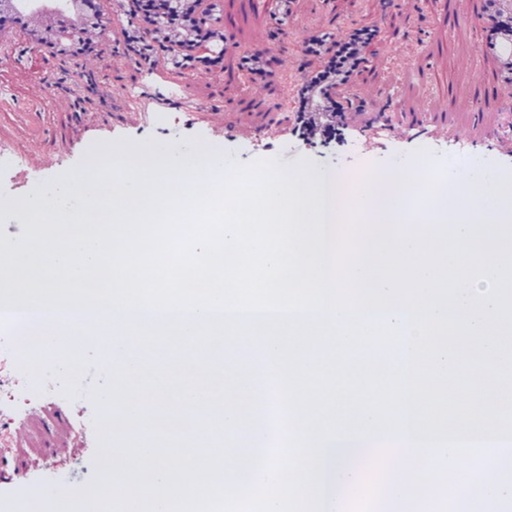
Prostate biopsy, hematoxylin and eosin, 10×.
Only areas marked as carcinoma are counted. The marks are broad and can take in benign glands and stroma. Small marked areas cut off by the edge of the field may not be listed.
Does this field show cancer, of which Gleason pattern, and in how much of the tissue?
Yes: prostatic adenocarcinoma, Gleason pattern 4.
Pattern 4 in about 25% of the tissue.
Cribriform pattern: absent.